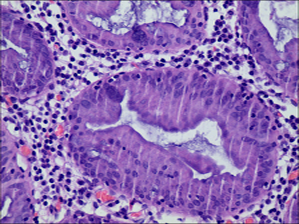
Endoscopic biopsy of the large bowel, hematoxylin and eosin.
Diagnosis: serrated adenoma.